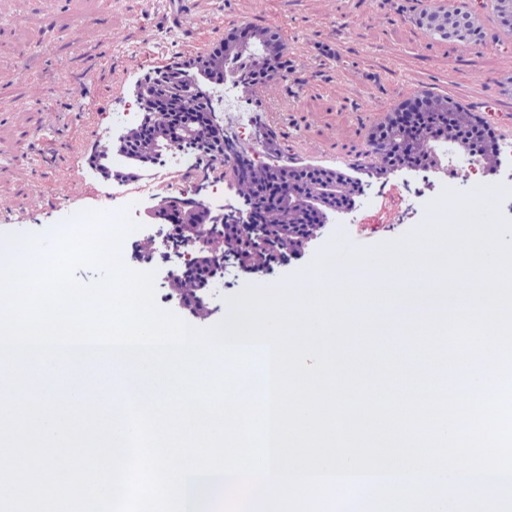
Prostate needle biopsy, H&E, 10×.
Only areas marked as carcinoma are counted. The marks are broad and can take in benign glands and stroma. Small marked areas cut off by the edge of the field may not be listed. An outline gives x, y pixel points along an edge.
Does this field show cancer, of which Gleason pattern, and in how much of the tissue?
Yes: adenocarcinoma, Gleason pattern 4.
Pattern 4 in about 40% of the tissue.
Cribriform pattern: absent.
Pattern 4:
125,129 146,158 185,164 191,182 221,197 229,217 216,238 224,265 240,280 271,277 300,261 361,183 363,170 458,181 486,177 511,157 511,128 504,121 456,106 430,86 392,96 352,148 300,156 268,152 249,123 249,95 257,66 282,43 282,34 257,10 215,24 182,60 143,80
386,3 385,13 436,46 476,48 486,75 487,93 499,103 511,108 511,63 501,50 501,38 489,29 487,19 476,2 448,0 438,6 416,7 401,6 390,1